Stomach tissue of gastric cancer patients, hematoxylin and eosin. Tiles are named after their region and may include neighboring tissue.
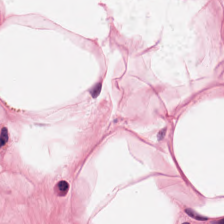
Adipose tissue.